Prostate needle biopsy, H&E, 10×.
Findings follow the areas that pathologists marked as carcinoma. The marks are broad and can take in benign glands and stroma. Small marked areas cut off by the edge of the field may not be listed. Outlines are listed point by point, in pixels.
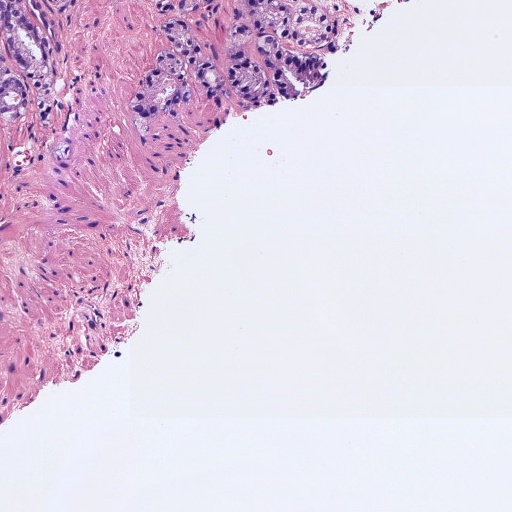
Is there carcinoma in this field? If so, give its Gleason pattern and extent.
Yes: adenocarcinoma, Gleason pattern 3.
Pattern 3 in about 65% of the tissue.
Pattern 3:
0,227 247,120 400,0 0,0